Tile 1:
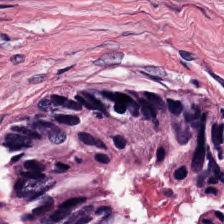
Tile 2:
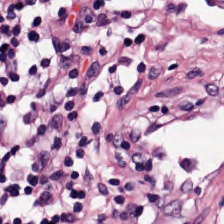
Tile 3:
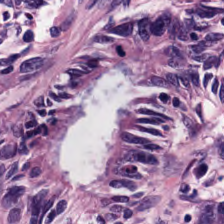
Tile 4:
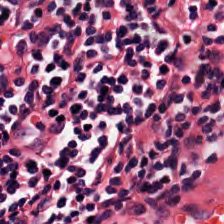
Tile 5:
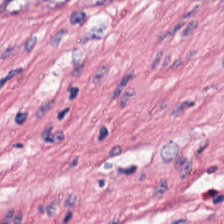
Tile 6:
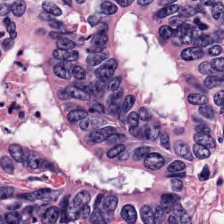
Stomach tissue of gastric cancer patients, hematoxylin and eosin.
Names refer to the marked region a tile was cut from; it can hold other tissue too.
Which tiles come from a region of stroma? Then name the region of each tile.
None of them.
Tile 1: tumor epithelium.
Tile 2: lymphocyte aggregate.
Tile 3: tumor epithelium.
Tile 4: lymphocyte aggregate.
Tile 5: smooth muscle.
Tile 6: tumor epithelium.